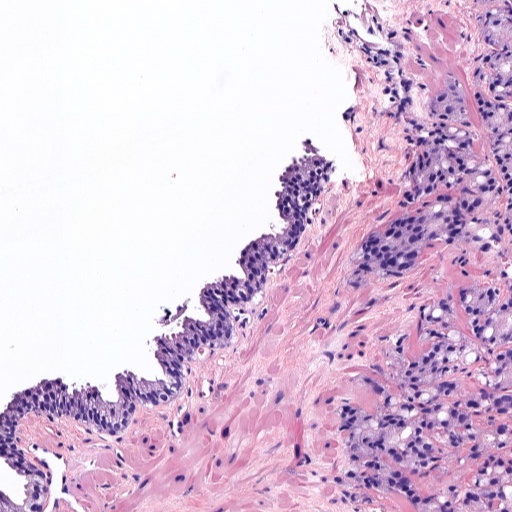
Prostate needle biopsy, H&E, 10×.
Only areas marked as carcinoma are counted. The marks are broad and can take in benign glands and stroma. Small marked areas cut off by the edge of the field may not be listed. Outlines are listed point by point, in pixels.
Diagnosis: prostatic adenocarcinoma
Gleason pattern 4: about 40% of the tissue
Pattern 4:
(511, 0) (456, 0) (462, 71) (412, 82) (401, 196) (339, 256) (415, 312) (335, 422) (351, 511) (511, 511)